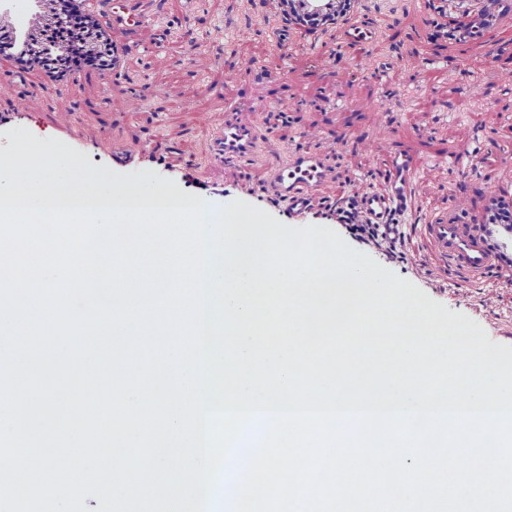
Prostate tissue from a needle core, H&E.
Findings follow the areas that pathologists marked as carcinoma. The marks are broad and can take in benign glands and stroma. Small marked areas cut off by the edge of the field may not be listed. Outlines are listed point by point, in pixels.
Benign prostatic tissue; no carcinoma.